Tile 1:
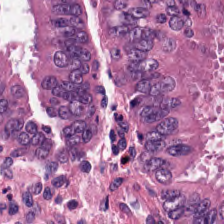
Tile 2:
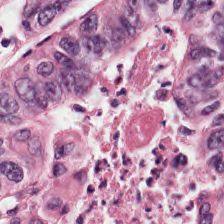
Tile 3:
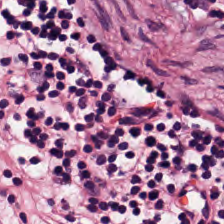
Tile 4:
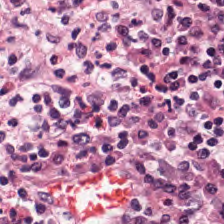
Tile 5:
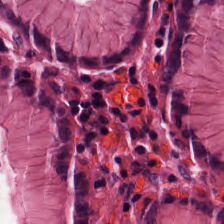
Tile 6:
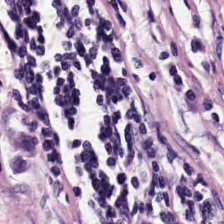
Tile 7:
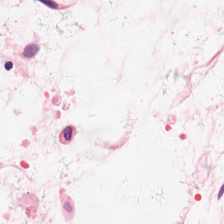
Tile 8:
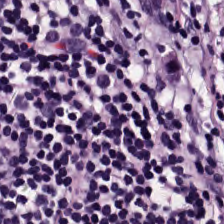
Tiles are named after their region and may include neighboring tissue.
Tiles from H&E slides of gastric cancer.
Tile 1: tumor epithelium.
Tile 2: tumor epithelium.
Tile 3: lymphocyte aggregate.
Tile 4: lymphocyte aggregate.
Tile 5: normal mucosa.
Tile 6: lymphocyte aggregate.
Tile 7: mucus.
Tile 8: lymphocyte aggregate.